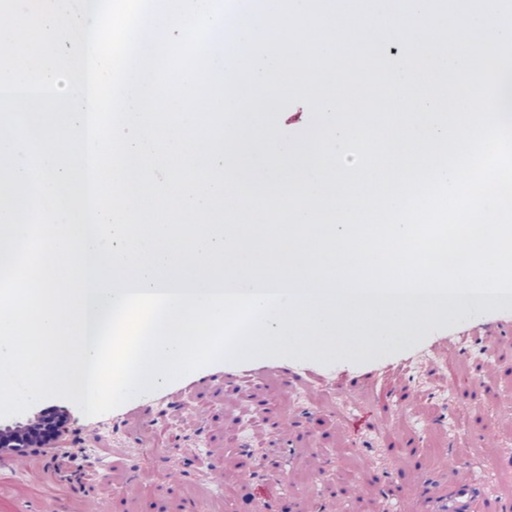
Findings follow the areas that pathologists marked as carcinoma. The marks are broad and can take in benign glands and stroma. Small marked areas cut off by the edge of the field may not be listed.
Prostate tissue from a needle core, H&E.
Benign prostatic tissue; no carcinoma.